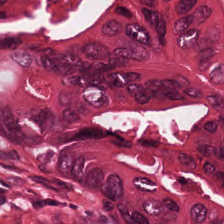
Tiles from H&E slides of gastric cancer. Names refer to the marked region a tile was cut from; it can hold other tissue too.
Tumor epithelium.